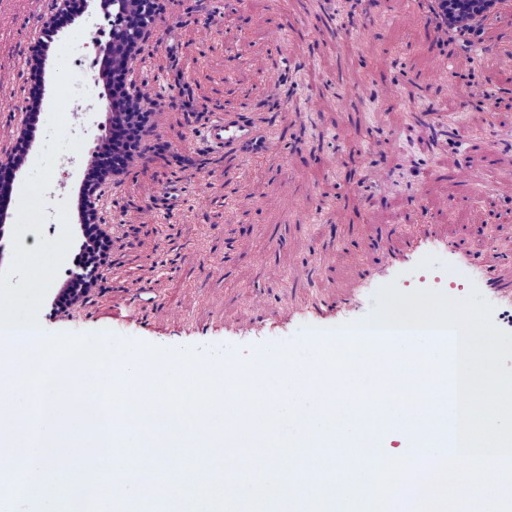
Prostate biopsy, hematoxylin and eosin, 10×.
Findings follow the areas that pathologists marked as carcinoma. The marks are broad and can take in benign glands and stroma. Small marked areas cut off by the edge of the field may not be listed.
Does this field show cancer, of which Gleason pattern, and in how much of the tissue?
Benign prostatic tissue; no carcinoma.